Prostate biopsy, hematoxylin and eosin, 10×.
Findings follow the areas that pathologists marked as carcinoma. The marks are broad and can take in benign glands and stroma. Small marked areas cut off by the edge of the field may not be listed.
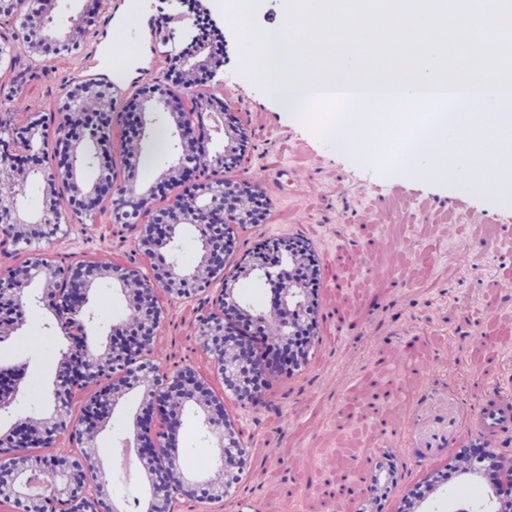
Adenocarcinoma, Gleason pattern 3 in about 45% and pattern 4 in about 5% of the tissue.